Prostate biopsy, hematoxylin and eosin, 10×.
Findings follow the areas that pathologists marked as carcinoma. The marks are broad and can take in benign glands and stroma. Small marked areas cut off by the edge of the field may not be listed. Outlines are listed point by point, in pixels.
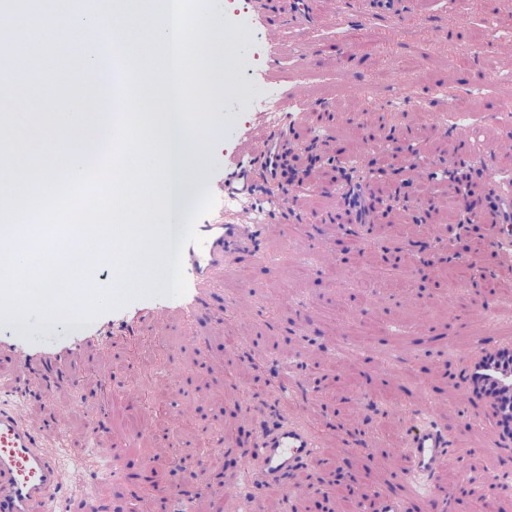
Benign prostatic tissue; no carcinoma.